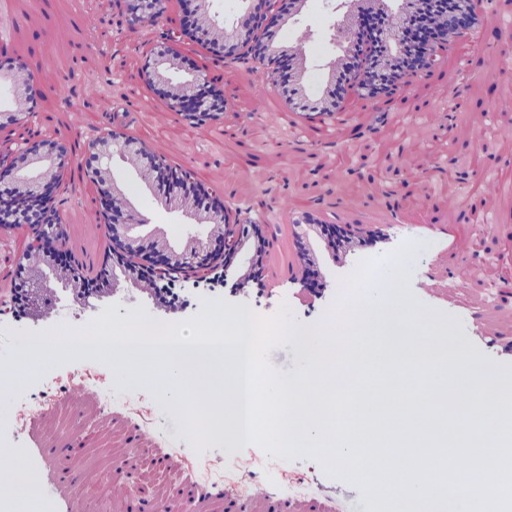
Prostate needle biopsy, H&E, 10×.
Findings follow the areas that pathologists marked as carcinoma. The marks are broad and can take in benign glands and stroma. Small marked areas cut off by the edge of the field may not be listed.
No carcinoma. Benign prostate.